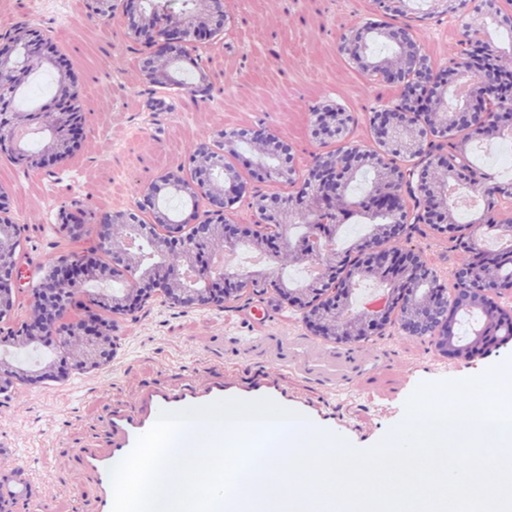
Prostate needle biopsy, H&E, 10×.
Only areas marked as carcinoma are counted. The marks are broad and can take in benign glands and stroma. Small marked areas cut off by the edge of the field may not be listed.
Adenocarcinoma, Gleason pattern 4 in about 70% of the tissue.
No cribriform glands.